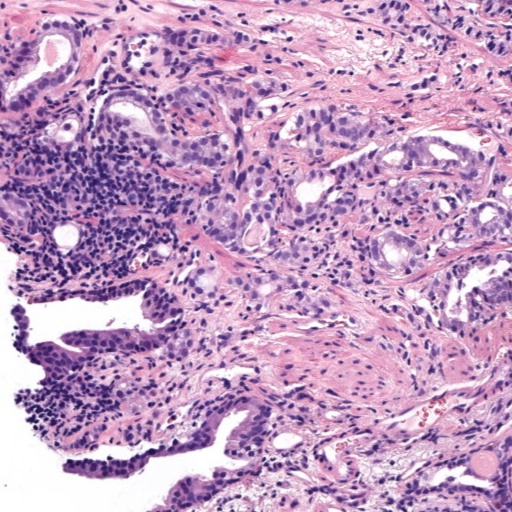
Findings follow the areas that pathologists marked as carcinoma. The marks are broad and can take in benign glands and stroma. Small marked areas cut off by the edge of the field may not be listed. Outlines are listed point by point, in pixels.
Prostate needle biopsy, H&E, 10×.
Adenocarcinoma of the prostate, Gleason pattern 4 in about 25% of the tissue.
No cribriform glands.
Pattern 4:
(98, 100) (108, 132) (203, 181) (192, 227) (204, 246) (270, 261) (186, 268) (182, 286) (197, 300) (239, 293) (257, 304) (283, 296) (288, 310) (326, 321) (342, 307) (337, 291) (297, 274) (327, 253) (314, 226) (377, 204) (386, 211) (369, 234) (368, 254) (381, 278) (402, 282) (442, 329) (477, 331) (493, 319) (511, 325) (511, 195) (478, 184) (473, 154) (447, 132) (379, 141) (373, 110) (357, 98) (268, 110) (221, 75) (180, 76) (149, 95) (111, 89)